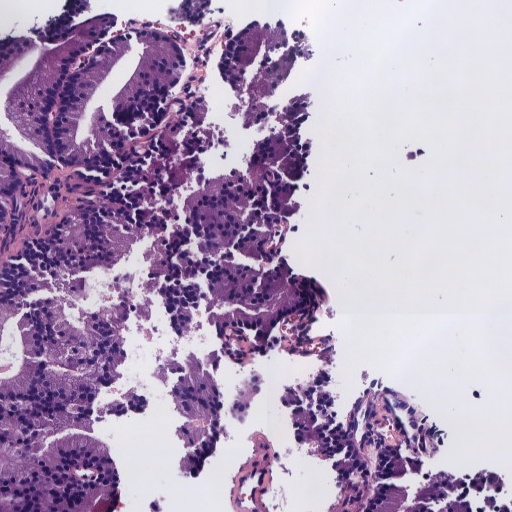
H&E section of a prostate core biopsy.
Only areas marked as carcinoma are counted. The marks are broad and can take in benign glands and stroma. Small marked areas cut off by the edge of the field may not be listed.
Adenocarcinoma of the prostate, Gleason pattern 4 in about 45% of the tissue.
There is a cribriform component.